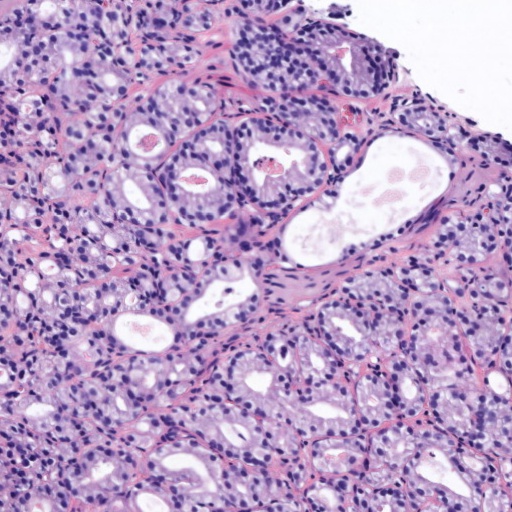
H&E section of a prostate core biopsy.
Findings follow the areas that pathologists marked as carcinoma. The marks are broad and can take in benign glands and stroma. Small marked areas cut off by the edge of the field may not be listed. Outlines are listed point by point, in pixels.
Adenocarcinoma, Gleason pattern 4 in about 90% of the tissue.
No cribriform glands.
Pattern 4:
0,0 0,511 255,511 280,485 275,511 511,511 511,189 226,365 228,390 204,342 274,299 295,200 383,101 372,39 301,0
511,145 483,135 464,136 451,151 449,158 451,193 442,204 443,207 450,208 484,185 503,178 511,178